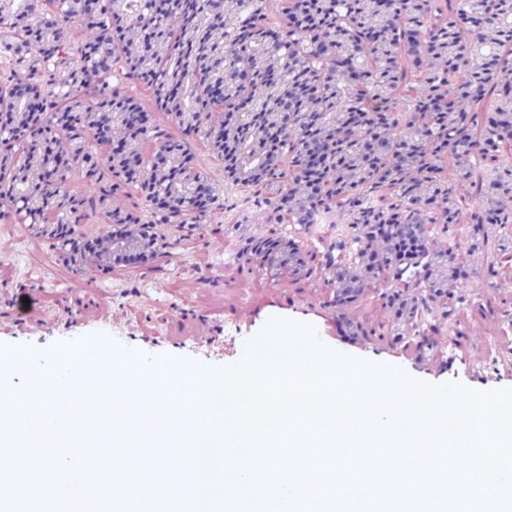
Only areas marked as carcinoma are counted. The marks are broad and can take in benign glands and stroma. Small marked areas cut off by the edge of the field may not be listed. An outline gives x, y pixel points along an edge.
H&E section of a prostate core biopsy.
Adenocarcinoma, Gleason pattern 4 in nearly all of the tissue.
Cribriform pattern: absent.
Pattern 4:
(0, 0) (0, 337) (109, 325) (231, 359) (279, 310) (436, 381) (511, 383) (511, 0)